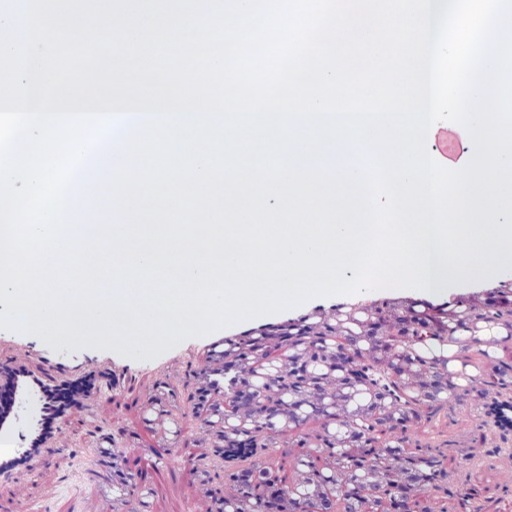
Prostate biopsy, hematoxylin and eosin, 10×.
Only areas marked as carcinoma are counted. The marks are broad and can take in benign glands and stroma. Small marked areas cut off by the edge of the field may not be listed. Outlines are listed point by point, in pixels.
Diagnosis: adenocarcinoma of the prostate
Gleason pattern 4: about 80% of the tissue
Cribriform pattern: absent.
Pattern 4:
(511, 290) (339, 310) (159, 363) (79, 407) (0, 481) (0, 511) (438, 511) (428, 491) (489, 451) (496, 424) (421, 433) (511, 392)